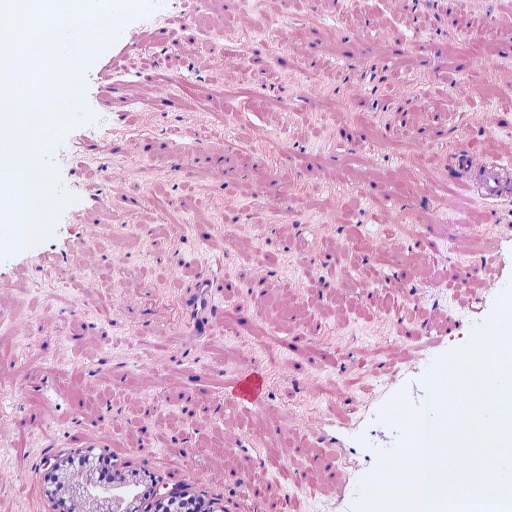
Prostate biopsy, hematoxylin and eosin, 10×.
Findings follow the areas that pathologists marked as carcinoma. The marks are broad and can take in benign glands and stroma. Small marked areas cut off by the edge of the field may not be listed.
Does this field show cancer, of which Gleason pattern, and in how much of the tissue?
Benign prostatic tissue; no carcinoma.